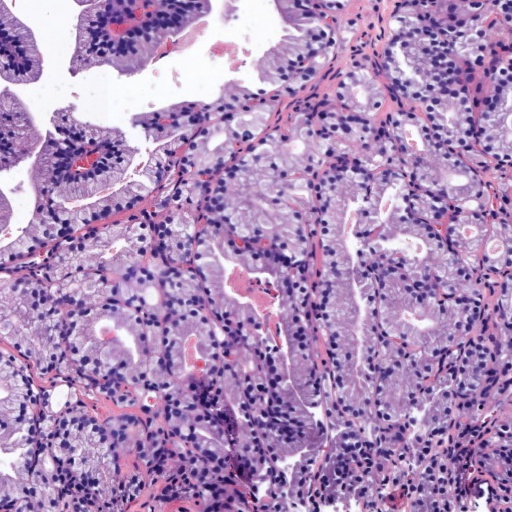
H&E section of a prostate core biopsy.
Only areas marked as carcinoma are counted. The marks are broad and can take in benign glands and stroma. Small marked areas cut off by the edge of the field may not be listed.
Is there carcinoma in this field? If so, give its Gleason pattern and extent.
Yes: adenocarcinoma, Gleason pattern 4.
Pattern 4 in about 80% of the tissue.